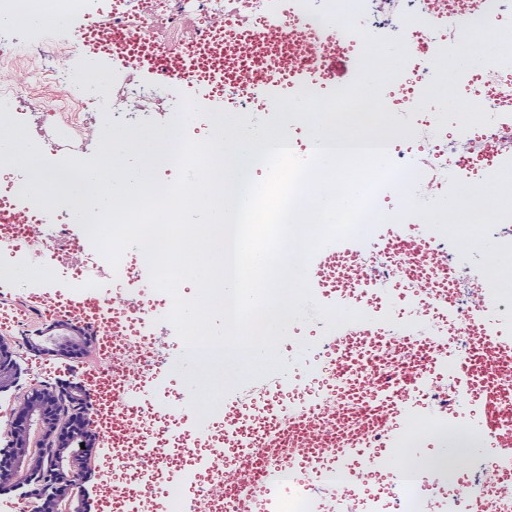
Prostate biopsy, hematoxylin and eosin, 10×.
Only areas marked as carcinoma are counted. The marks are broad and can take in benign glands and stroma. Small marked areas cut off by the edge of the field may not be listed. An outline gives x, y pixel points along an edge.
Adenocarcinoma of the prostate, Gleason pattern 3 in about 20% of the tissue.
Pattern 3:
0,302 2,487 34,511 168,511 181,469 108,389 101,367 65,345 42,316